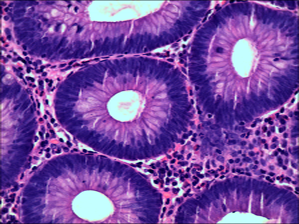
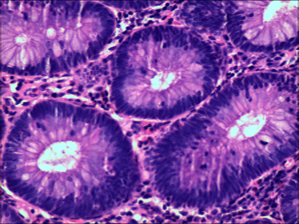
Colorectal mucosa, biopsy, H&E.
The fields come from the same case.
Diagnosis: low-grade dysplasia (intraepithelial neoplasia).